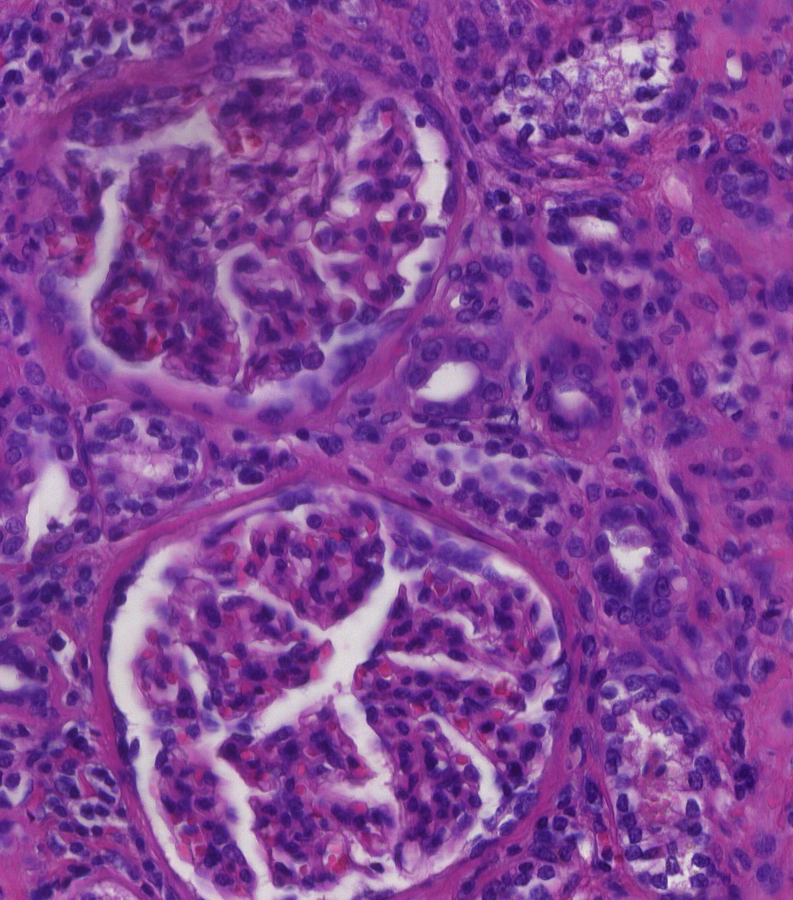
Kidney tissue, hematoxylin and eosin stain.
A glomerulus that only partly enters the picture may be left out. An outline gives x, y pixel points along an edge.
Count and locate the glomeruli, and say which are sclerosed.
2 glomeruli, none sclerotic.
Non-sclerosed:
- (447, 114) (397, 76) (329, 56) (181, 65) (97, 90) (61, 125) (44, 182) (35, 283) (47, 326) (76, 359) (176, 394) (261, 399) (339, 383) (402, 326) (449, 253) (466, 162)
- (576, 594) (500, 536) (343, 473) (307, 469) (107, 538) (87, 585) (93, 746) (179, 895) (420, 899) (501, 852) (559, 772) (588, 666) (cut by the edge)